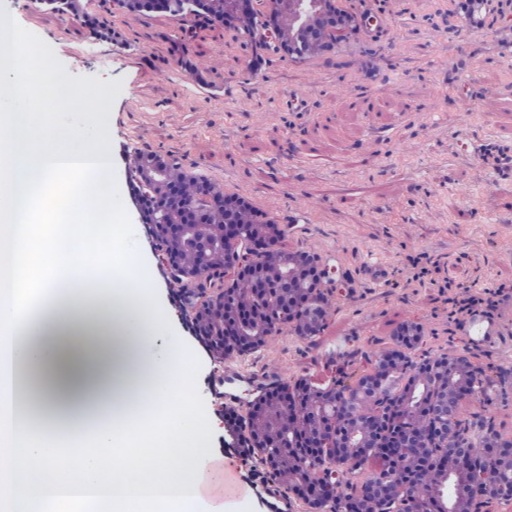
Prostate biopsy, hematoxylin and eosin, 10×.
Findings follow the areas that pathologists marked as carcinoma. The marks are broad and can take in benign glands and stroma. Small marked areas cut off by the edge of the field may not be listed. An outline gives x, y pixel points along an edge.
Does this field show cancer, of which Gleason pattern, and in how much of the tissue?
Yes: adenocarcinoma, Gleason pattern 4.
Pattern 4 in about 40% of the tissue.
There is a cribriform component.
Pattern 4:
29,0 35,5 52,6 62,10 66,19 80,30 92,34 117,50 131,51 129,40 112,24 93,13 91,7 94,0
120,0 124,6 132,9 154,10 160,14 179,17 182,30 171,41 173,56 186,73 194,75 202,84 208,83 210,79 189,51 189,44 197,32 208,30 214,25 230,26 244,37 248,83 257,82 265,73 266,61 251,13 250,0
127,149 139,216 161,280 182,323 212,360 248,369 250,361 242,353 267,345 282,325 308,338 331,328 339,309 338,288 311,252 291,246 271,217 212,166 167,161 146,145
511,365 482,375 462,352 419,342 416,324 406,319 391,331 394,349 327,355 277,384 259,373 261,390 249,401 217,401 223,451 265,511 472,511 480,500 511,503 510,432 490,414 454,420 484,379 486,400 510,413
265,0 272,14 274,41 279,51 306,66 323,60 360,32 359,23 341,15 332,7 331,0